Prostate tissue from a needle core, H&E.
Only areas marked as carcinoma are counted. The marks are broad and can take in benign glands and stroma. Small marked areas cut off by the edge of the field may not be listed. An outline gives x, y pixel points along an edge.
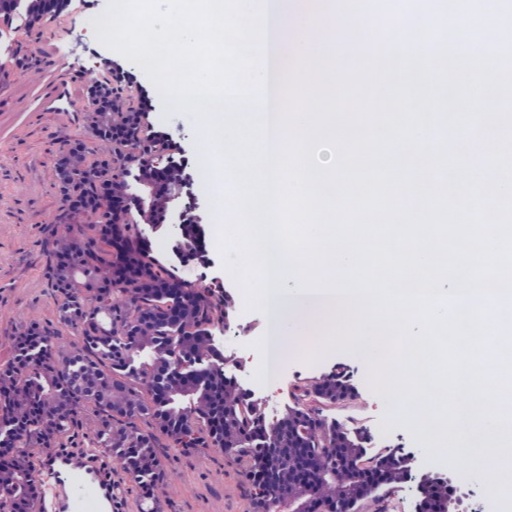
Diagnosis: adenocarcinoma
Gleason pattern 4: about 65% of the tissue
No cribriform glands.
Pattern 4:
(92, 80) (87, 132) (103, 155) (95, 167) (80, 135) (62, 143) (53, 159) (61, 202) (44, 234) (65, 334) (22, 320) (0, 367) (0, 511) (72, 511) (69, 473) (87, 477) (106, 511) (183, 511) (171, 476) (178, 444) (234, 452) (255, 493) (251, 511) (341, 511) (398, 483) (404, 452) (357, 460) (355, 444) (326, 418) (295, 410) (263, 433) (248, 401) (220, 377) (210, 339) (224, 295) (171, 270) (150, 245) (182, 185) (180, 160) (111, 85) (131, 89)
(64, 0) (0, 0) (0, 103) (6, 63) (17, 41) (58, 18) (66, 9)